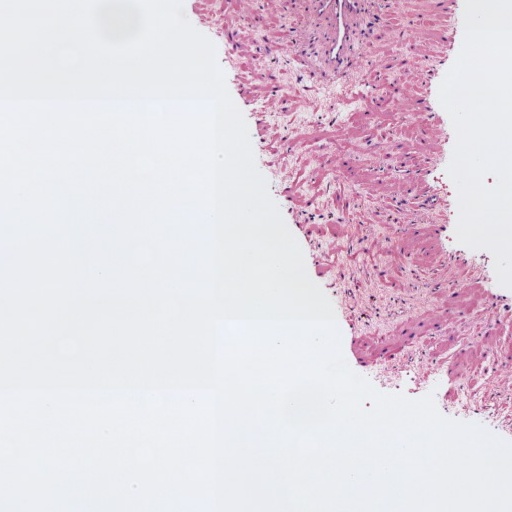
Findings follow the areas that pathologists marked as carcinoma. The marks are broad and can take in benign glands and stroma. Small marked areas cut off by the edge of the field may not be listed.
Prostate biopsy, hematoxylin and eosin, 10×.
Benign prostatic tissue; no carcinoma.